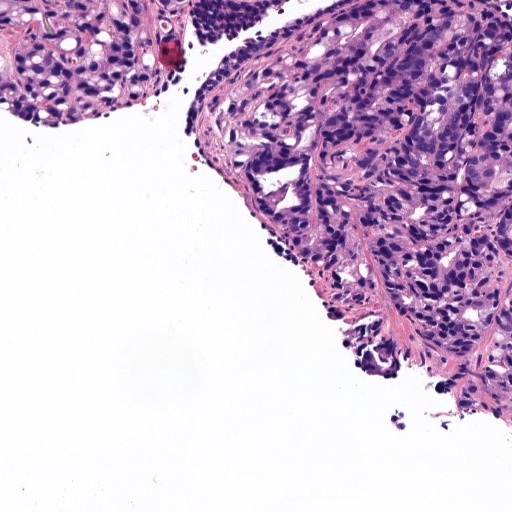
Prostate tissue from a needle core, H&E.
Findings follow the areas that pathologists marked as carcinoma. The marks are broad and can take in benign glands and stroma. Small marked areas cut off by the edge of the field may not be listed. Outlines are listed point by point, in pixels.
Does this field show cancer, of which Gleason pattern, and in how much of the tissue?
Yes: adenocarcinoma, Gleason pattern 4.
Pattern 4 in about 40% of the tissue.
Cribriform pattern: absent.
Pattern 4:
362,0 265,62 250,84 313,89 336,80 324,145 400,136 361,179 412,189 367,204 359,227 381,235 372,258 396,316 432,352 465,357 480,344 470,352 500,251 477,228 511,194 511,57 498,54 511,29 502,16 443,14 425,0